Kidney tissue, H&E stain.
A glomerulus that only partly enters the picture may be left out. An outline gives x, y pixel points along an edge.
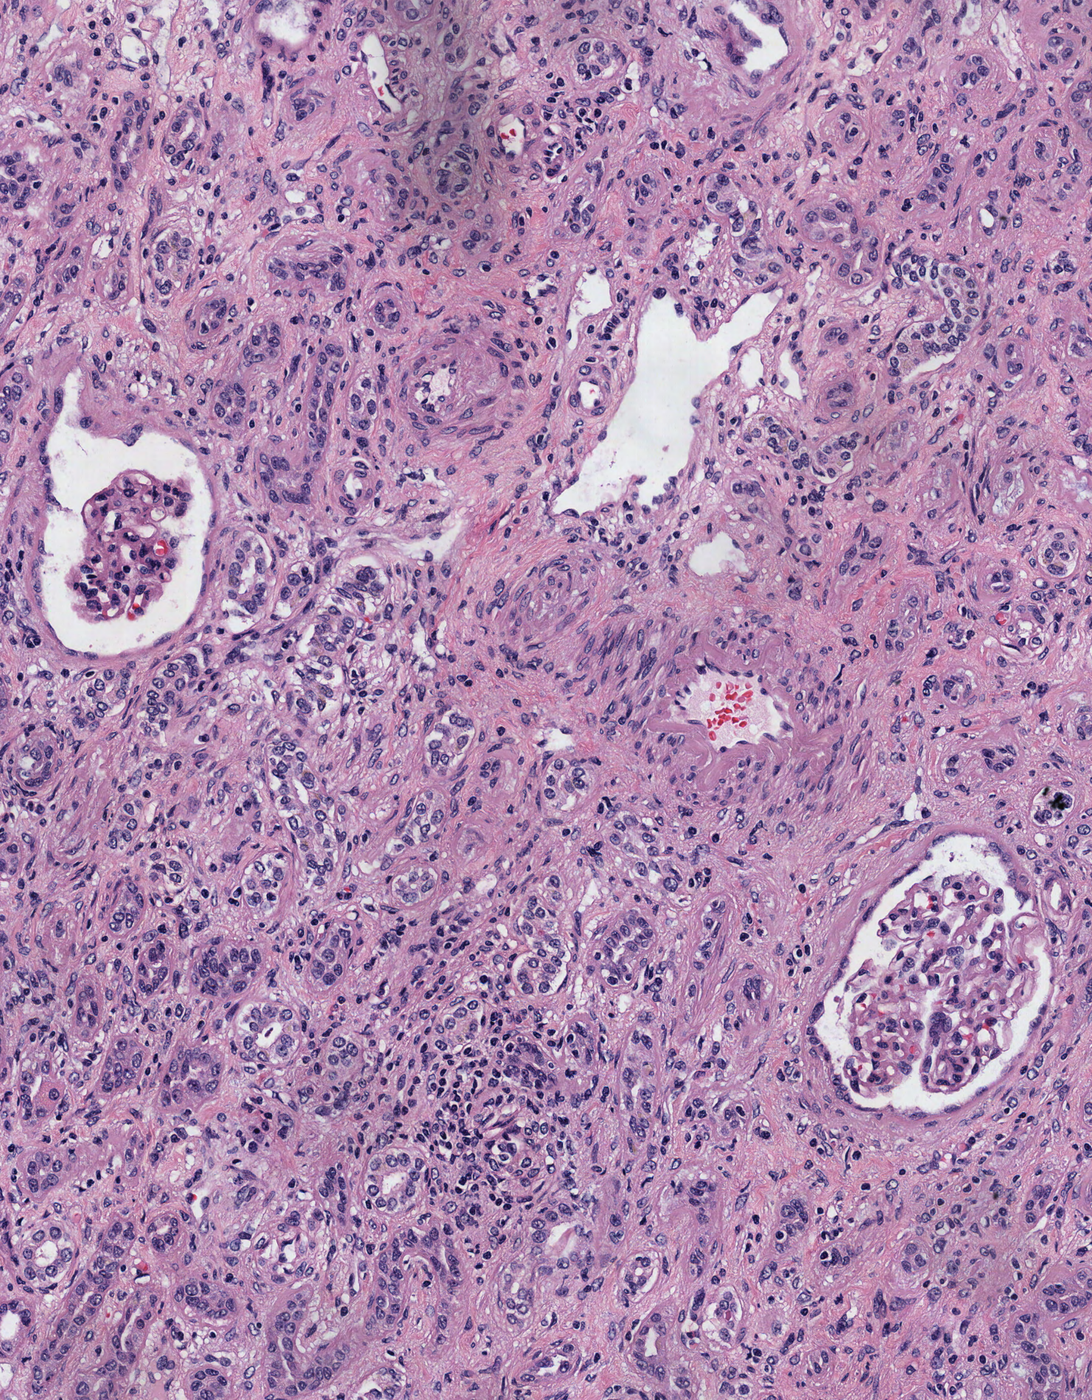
Non-sclerosed glomerulus: (82, 370) (45, 404) (34, 447) (37, 614) (67, 655) (123, 663) (172, 646) (207, 610) (221, 451)
Non-sclerosed glomerulus: (988, 835) (953, 827) (924, 840) (816, 980) (810, 1051) (824, 1078) (876, 1122) (947, 1128) (976, 1118) (1021, 1074) (1047, 1031) (1065, 936) (1058, 907) (1038, 874)
2 glomeruli, none sclerotic.